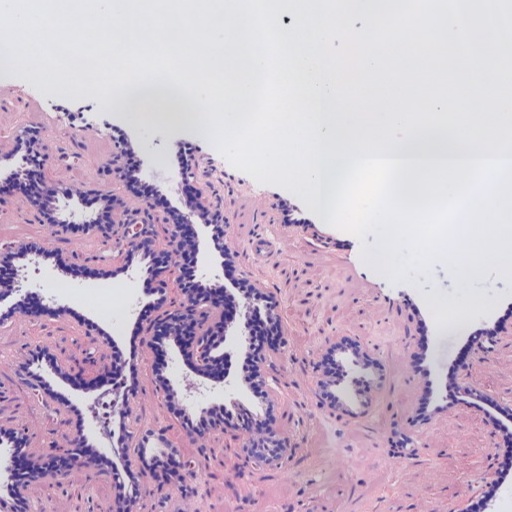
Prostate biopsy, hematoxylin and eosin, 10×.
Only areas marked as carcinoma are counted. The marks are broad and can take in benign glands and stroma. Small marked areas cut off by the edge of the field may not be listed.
No carcinoma. Benign prostate.